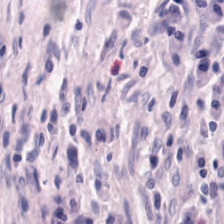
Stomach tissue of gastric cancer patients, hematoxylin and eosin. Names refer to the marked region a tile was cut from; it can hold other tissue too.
Tissue class: stroma.
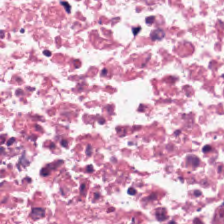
Tissue class: debris.
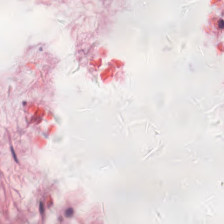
Tissue class: mucin.
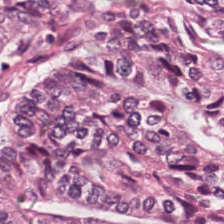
Tissue class: tumor epithelium.
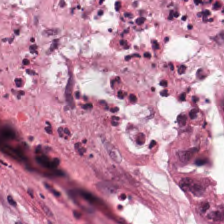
Tissue class: debris.
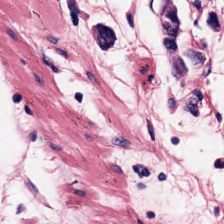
Tissue class: smooth muscle.
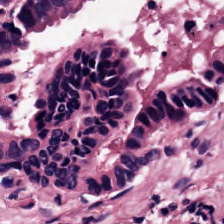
Tissue class: tumor epithelium.
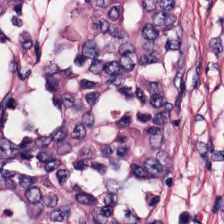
Tissue class: tumor epithelium.